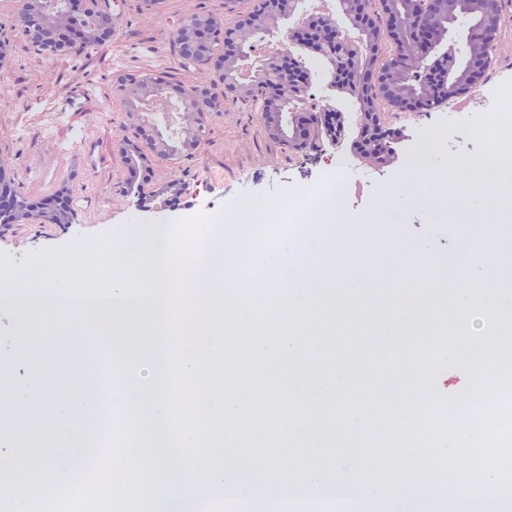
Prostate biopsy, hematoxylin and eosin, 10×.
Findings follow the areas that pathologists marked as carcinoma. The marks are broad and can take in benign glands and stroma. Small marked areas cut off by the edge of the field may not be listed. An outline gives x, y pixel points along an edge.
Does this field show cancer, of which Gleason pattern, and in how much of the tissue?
Yes: adenocarcinoma of the prostate, Gleason pattern 3.
Pattern 3 in nearly all of the tissue.
Pattern 3:
(0, 247) (214, 203) (245, 172) (307, 182) (337, 154) (359, 195) (411, 124) (482, 108) (511, 72) (511, 0) (0, 0)